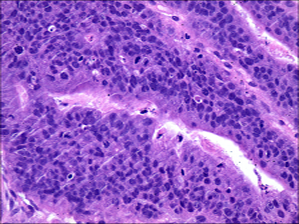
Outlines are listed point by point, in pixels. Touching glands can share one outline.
Colorectal biopsy, H&E, 400×.
Diagnosis: adenocarcinoma.
Tumor:
(0, 0) (0, 176) (76, 223) (298, 223) (298, 64) (272, 57) (227, 0); excluding (152, 133) (159, 125) (170, 121) (186, 129) (207, 131) (233, 141) (238, 145) (245, 157) (261, 172) (280, 184) (282, 189) (277, 193) (272, 191) (258, 193) (254, 190) (252, 184) (244, 179) (242, 170) (227, 157) (204, 150) (199, 144) (191, 140) (176, 143) (174, 141) (174, 133) (164, 132) (156, 141) (152, 139)
(235, 0) (256, 24) (298, 56) (298, 0)